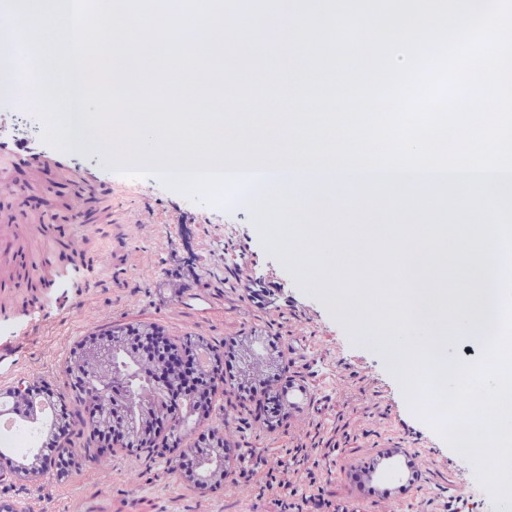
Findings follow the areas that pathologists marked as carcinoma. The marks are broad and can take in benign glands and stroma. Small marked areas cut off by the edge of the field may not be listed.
Prostate tissue from a needle core, H&E.
Adenocarcinoma of the prostate, Gleason pattern 4 in about 20% and pattern 3 in about 10% of the tissue.
Cribriform pattern: absent.